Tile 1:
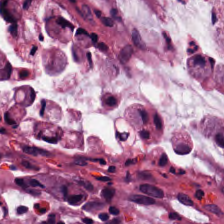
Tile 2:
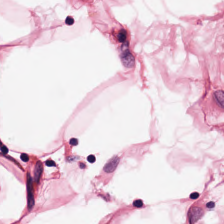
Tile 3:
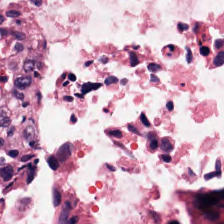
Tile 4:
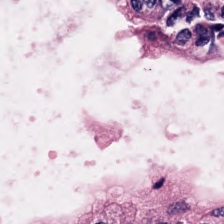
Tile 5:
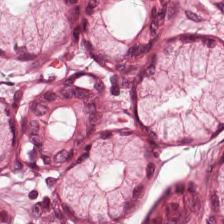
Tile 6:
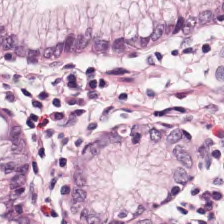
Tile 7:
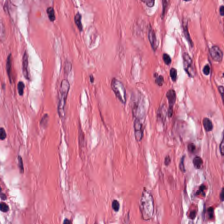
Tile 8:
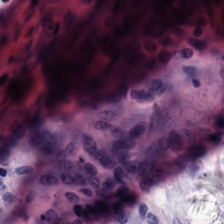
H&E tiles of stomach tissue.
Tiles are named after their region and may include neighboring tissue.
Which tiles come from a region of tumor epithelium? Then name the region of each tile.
Tiles 1 and 8.
Tile 1: tumor epithelium.
Tile 2: adipose tissue.
Tile 3: debris.
Tile 4: mucus.
Tile 5: normal mucosa.
Tile 6: normal mucosa.
Tile 7: muscle.
Tile 8: tumor epithelium.